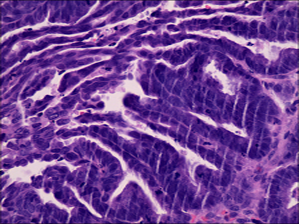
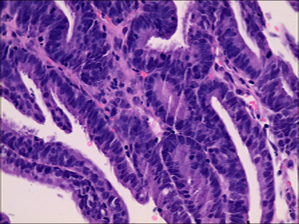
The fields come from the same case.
Colorectal biopsy, H&E, 400×.
This is colorectal adenocarcinoma.